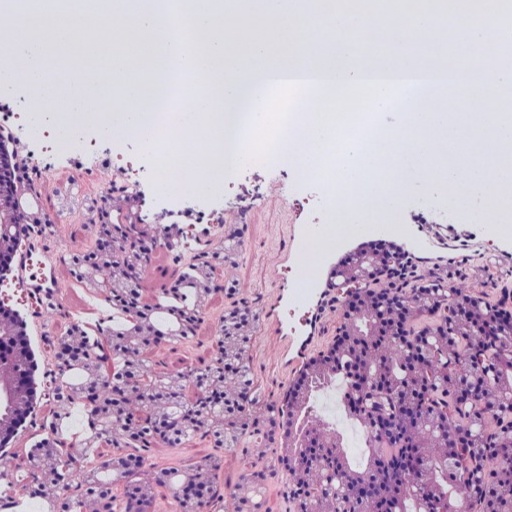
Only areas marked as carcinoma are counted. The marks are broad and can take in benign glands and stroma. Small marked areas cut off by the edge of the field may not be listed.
H&E section of a prostate core biopsy.
Adenocarcinoma of the prostate, Gleason pattern 4 in about 80% of the tissue.
No cribriform glands.